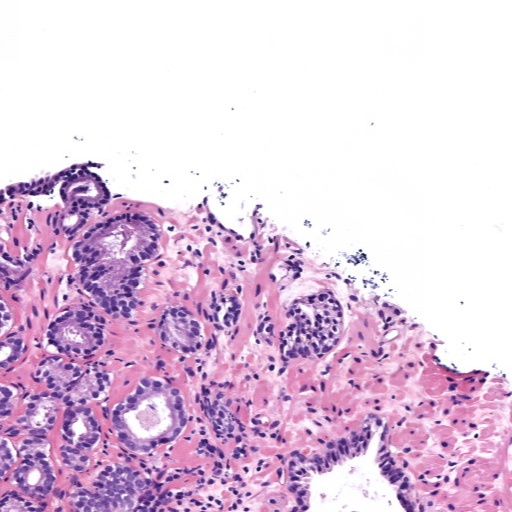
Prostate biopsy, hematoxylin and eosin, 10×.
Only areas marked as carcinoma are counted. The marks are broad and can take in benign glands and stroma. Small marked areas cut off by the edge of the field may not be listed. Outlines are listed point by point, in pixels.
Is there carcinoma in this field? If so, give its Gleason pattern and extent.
Yes: adenocarcinoma, Gleason pattern 3.
Pattern 3 in about 25% of the tissue.
Pattern 3:
100,170 82,170 59,192 62,207 50,216 49,232 74,250 56,287 20,302 0,296 0,511 49,511 62,480 91,474 99,452 136,462 179,443 191,429 188,402 163,371 147,375 103,417 38,379 37,363 49,354 95,358 108,351 117,329 140,312 149,270 164,248 166,228 159,221 111,213 113,190